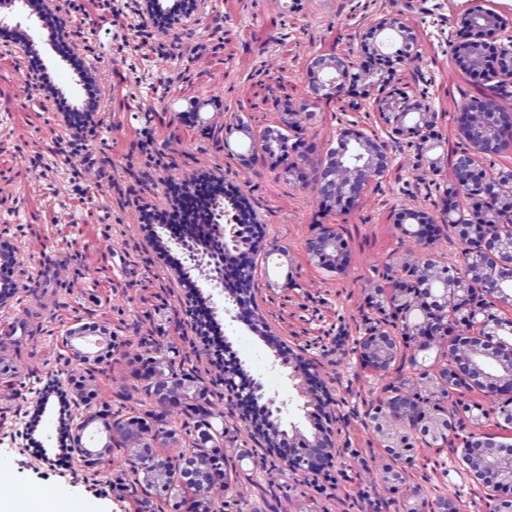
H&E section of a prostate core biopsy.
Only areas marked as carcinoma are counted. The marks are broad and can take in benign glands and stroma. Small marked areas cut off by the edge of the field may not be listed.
Adenocarcinoma, Gleason pattern 4 in about 20% and pattern 3 in about 20% of the tissue.